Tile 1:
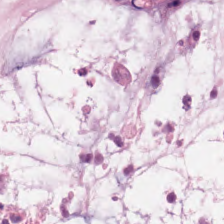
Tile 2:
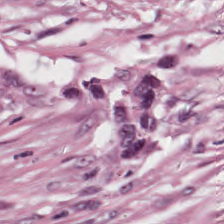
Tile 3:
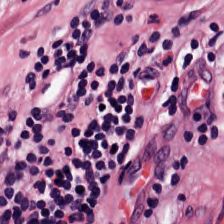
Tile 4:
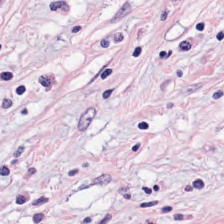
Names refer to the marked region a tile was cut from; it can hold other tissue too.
Gastric cancer specimens, H&E, small tiles scanned at 20×.
Tile 1: mucus.
Tile 2: stroma.
Tile 3: lymphocyte aggregate.
Tile 4: stroma.